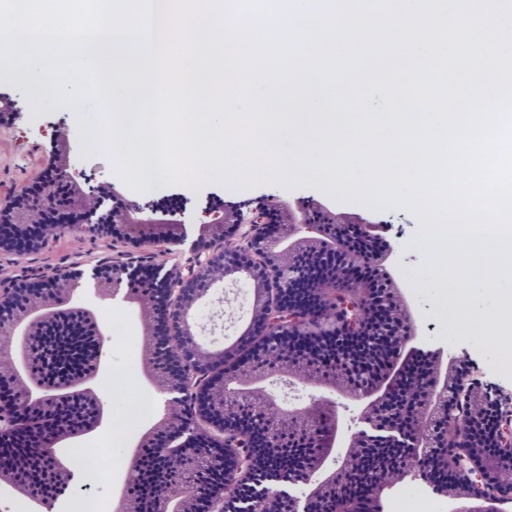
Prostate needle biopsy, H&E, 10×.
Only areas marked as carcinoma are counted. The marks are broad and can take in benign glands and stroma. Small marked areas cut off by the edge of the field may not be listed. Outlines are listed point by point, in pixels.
Adenocarcinoma, Gleason pattern 4 in nearly all of the tissue.
Cribriform pattern: absent.
Pattern 4:
33,141 0,197 0,483 34,511 58,508 61,445 103,404 105,302 135,307 138,373 160,397 110,511 387,511 401,484 446,511 511,511 511,408 408,342 365,227 297,195 208,190 196,223 185,192 126,214 78,178 58,125